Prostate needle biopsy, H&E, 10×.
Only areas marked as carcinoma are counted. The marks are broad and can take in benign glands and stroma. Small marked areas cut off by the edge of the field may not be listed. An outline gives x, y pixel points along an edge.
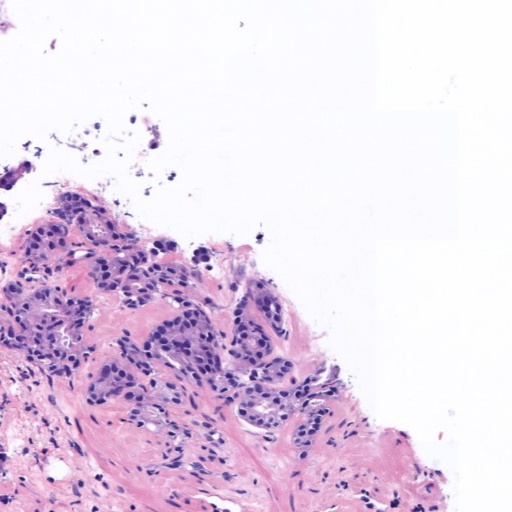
Prostatic adenocarcinoma, Gleason pattern 4 in about 50% of the tissue.
Pattern 4:
60,195 57,217 21,245 14,275 1,289 0,347 25,356 52,384 84,378 91,385 85,406 127,407 111,418 112,428 164,440 162,458 141,465 144,480 182,468 238,485 241,470 227,432 188,399 189,388 235,399 243,426 267,437 296,418 293,454 311,454 342,386 337,372 323,369 306,379 301,364 281,359 294,339 293,324 266,282 256,278 239,290 227,336 206,305 197,271 169,260 140,230 119,221 113,204 76,186